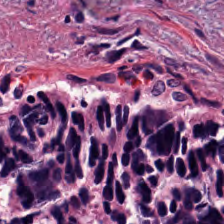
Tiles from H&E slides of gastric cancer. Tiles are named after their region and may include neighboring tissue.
Tumor epithelium.
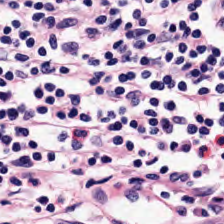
Lymphocyte aggregate.
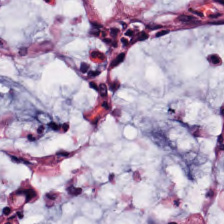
Mucin.
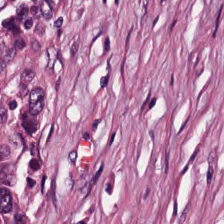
Stroma.